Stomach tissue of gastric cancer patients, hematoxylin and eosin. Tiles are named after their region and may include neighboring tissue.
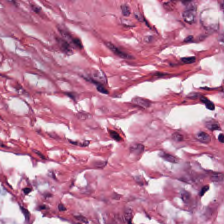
Stroma.